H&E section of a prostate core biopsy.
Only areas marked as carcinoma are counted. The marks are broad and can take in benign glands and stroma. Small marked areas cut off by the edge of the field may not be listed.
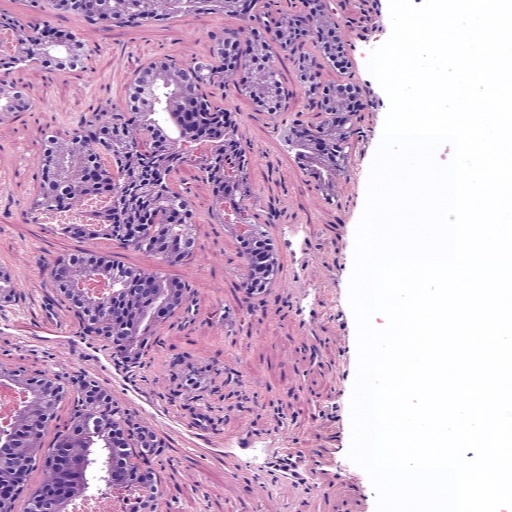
Adenocarcinoma, Gleason pattern 4 in about 55% of the tissue.
Cribriform pattern: absent.